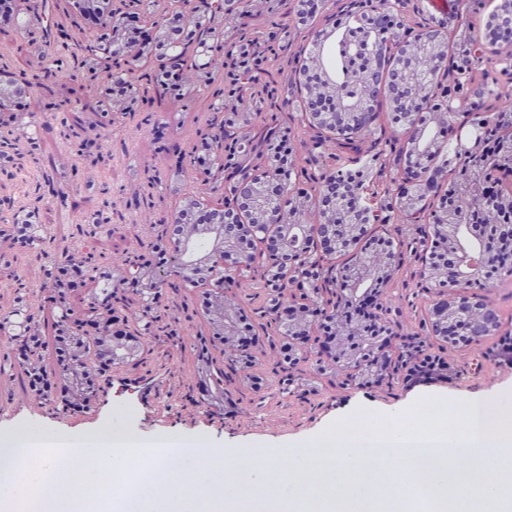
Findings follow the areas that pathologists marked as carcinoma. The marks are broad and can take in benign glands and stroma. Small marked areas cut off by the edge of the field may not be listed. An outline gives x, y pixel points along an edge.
Prostate needle biopsy, H&E, 10×.
Adenocarcinoma, Gleason pattern 4 in nearly all of the tissue.
Cribriform pattern: absent.
Pattern 4:
0,0 2,403 117,385 194,429 511,376 511,0